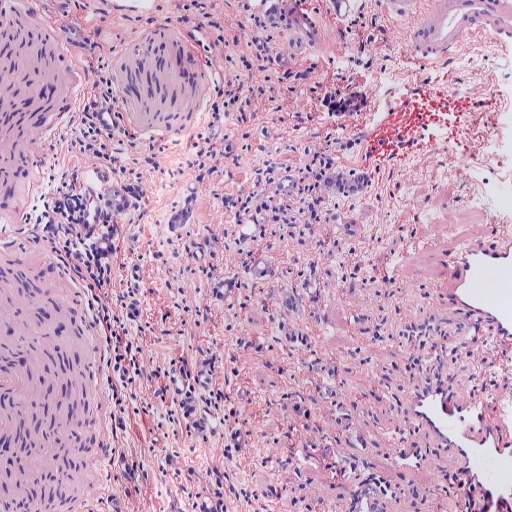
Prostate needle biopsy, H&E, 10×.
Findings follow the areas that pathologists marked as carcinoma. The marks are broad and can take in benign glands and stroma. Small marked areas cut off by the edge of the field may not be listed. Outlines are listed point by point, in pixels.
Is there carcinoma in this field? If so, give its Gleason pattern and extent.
Yes: adenocarcinoma of the prostate, Gleason patterns 3 and 5.
Pattern 3 in about 15% and pattern 5 in about 10% of the tissue.
Pattern 3:
109,169 96,169 92,173 99,190 100,226 90,242 94,262 104,255 108,258 113,255 120,258 122,233 130,218 133,230 142,230 147,195 144,185 137,179 131,182 123,181 118,176 113,176
272,0 249,17 249,26 255,32 248,46 270,67 283,69 302,60 306,64 291,72 288,79 318,94 316,108 336,126 344,127 337,129 339,135 330,142 288,149 278,147 273,128 258,123 222,146 208,166 185,186 184,200 168,220 152,258 156,262 169,253 210,185 216,195 213,221 191,238 187,248 191,264 203,273 204,289 217,302 226,302 240,277 258,280 260,286 279,297 281,306 272,319 279,335 289,340 317,373 330,379 334,368 325,360 318,336 334,327 332,308 324,299 327,291 341,292 339,271 333,261 320,256 285,253 281,259 274,257 286,244 307,250 325,231 348,244 362,234 366,220 348,219 343,206 336,207 331,198 355,201 369,191 370,176 347,169 339,160 366,138 362,131 349,132 342,122 363,106 365,98 361,92 343,95 320,83 326,64 316,56 319,29 304,12 304,0
Pattern 5:
168,359 167,391 194,439 184,451 165,451 161,465 193,504 189,510 310,511 313,490 343,511 394,510 383,506 398,503 383,476 328,435 317,408 282,394 276,381 285,370 266,359 259,339 234,337 226,353 200,346 188,363